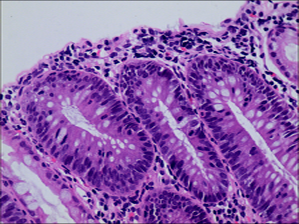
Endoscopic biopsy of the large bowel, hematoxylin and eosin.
Impression: low-grade dysplasia (intraepithelial neoplasia).